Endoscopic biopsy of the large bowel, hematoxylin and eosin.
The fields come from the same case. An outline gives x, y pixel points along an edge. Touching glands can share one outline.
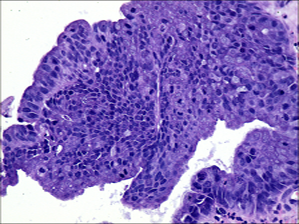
Epithelium in the picture above:
0,142 0,194 18,169 63,200 132,177 122,203 155,208 217,119 269,126 246,134 229,173 193,175 170,222 213,223 217,204 265,215 298,190 292,41 248,0 130,0 124,19 66,27 23,94 28,124
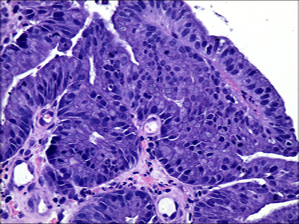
Epithelium in the picture above:
23,7 24,15 44,19 0,56 0,161 22,146 36,108 65,90 46,150 65,182 92,189 134,166 140,143 131,118 156,114 162,123 155,156 172,176 201,185 265,181 213,190 194,207 191,223 298,223 298,204 247,219 268,203 298,198 298,162 245,163 239,156 294,155 298,141 268,80 229,39 209,35 183,0
157,216 151,197 147,193 125,188 93,197 74,213 70,223 162,223
Impression: high-grade dysplasia (intraepithelial neoplasia).